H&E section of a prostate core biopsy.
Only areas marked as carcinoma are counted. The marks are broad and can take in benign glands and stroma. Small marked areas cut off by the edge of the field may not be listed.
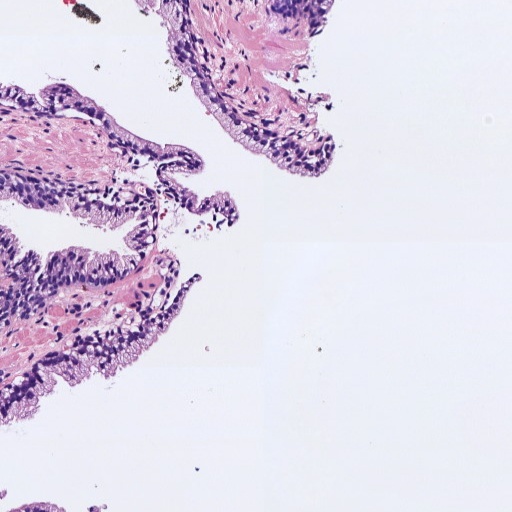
Benign prostatic tissue; no carcinoma.